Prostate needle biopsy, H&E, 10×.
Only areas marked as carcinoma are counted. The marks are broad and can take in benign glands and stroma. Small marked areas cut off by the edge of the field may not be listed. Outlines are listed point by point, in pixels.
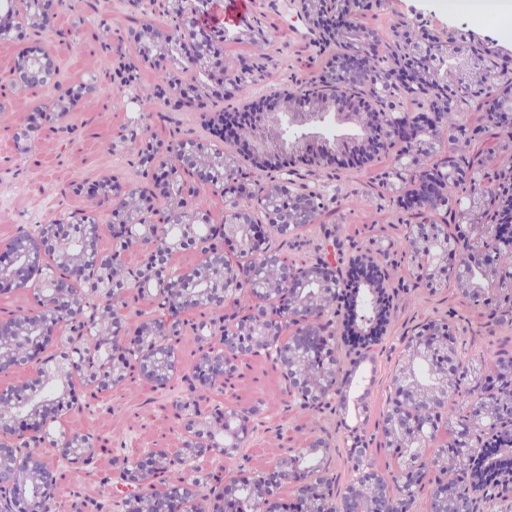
Prostatic adenocarcinoma, Gleason pattern 4 in about 85% of the tissue.
No cribriform glands.
Pattern 4:
0,97 25,158 113,90 106,161 134,165 0,254 0,511 511,511 511,470 465,481 511,422 509,55 413,0 351,0 376,37 344,0 109,0 116,63 23,115; excluding 381,61 378,97 406,141 402,144 393,139 394,142 385,149 388,150 387,157 371,173 368,183 372,195 389,206 410,228 400,244 380,246 374,254 376,267 395,288 393,330 380,349 354,353 342,341 339,320 348,289 351,257 357,243 363,193 361,173 353,170 337,173 327,169 253,169 230,158 217,147 204,126 204,117 222,107 233,107 260,96 279,93 362,93 375,81
0,0 1,46 24,49 35,46 46,37 51,17 50,0